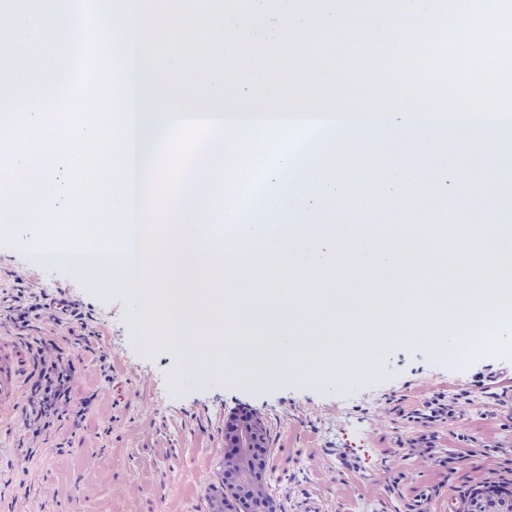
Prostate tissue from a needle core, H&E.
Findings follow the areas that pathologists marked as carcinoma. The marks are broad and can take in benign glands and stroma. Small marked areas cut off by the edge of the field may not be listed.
Adenocarcinoma, Gleason pattern 5 in about 35% and pattern 4 in about 10% of the tissue.